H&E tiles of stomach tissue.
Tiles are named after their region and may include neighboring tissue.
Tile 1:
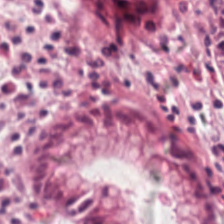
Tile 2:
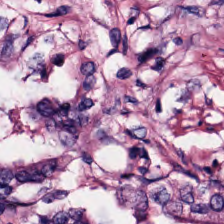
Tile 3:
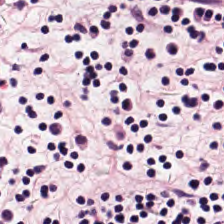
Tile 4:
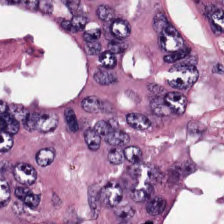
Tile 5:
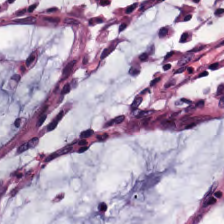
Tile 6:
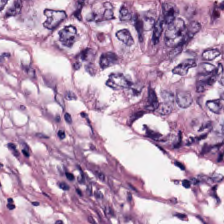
Tile 1: normal gastric mucosa.
Tile 2: tumor epithelium.
Tile 3: lymphocyte aggregate.
Tile 4: tumor epithelium.
Tile 5: mucin.
Tile 6: tumor epithelium.